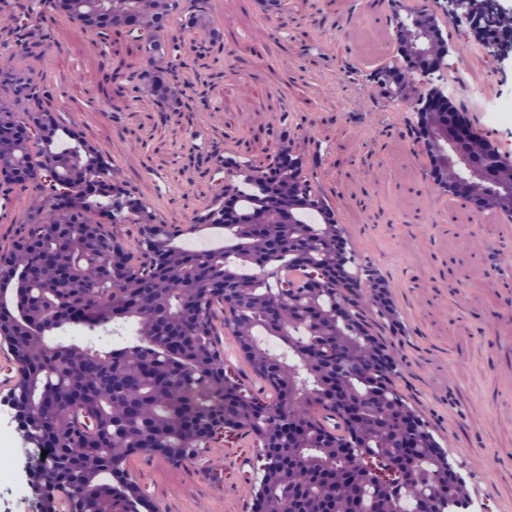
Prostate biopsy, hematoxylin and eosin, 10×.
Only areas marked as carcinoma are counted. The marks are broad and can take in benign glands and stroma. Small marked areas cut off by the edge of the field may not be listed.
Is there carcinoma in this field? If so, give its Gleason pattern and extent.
Yes: adenocarcinoma, Gleason pattern 4.
Pattern 4 in about 60% of the tissue.
There is a cribriform component.